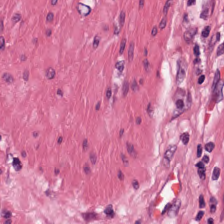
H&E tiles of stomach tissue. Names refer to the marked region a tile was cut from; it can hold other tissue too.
Tissue type: smooth muscle.